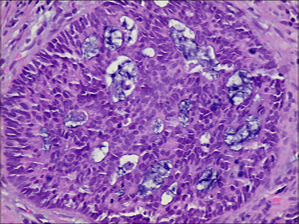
Colorectal mucosa, biopsy, H&E.
Impression: colorectal adenocarcinoma.